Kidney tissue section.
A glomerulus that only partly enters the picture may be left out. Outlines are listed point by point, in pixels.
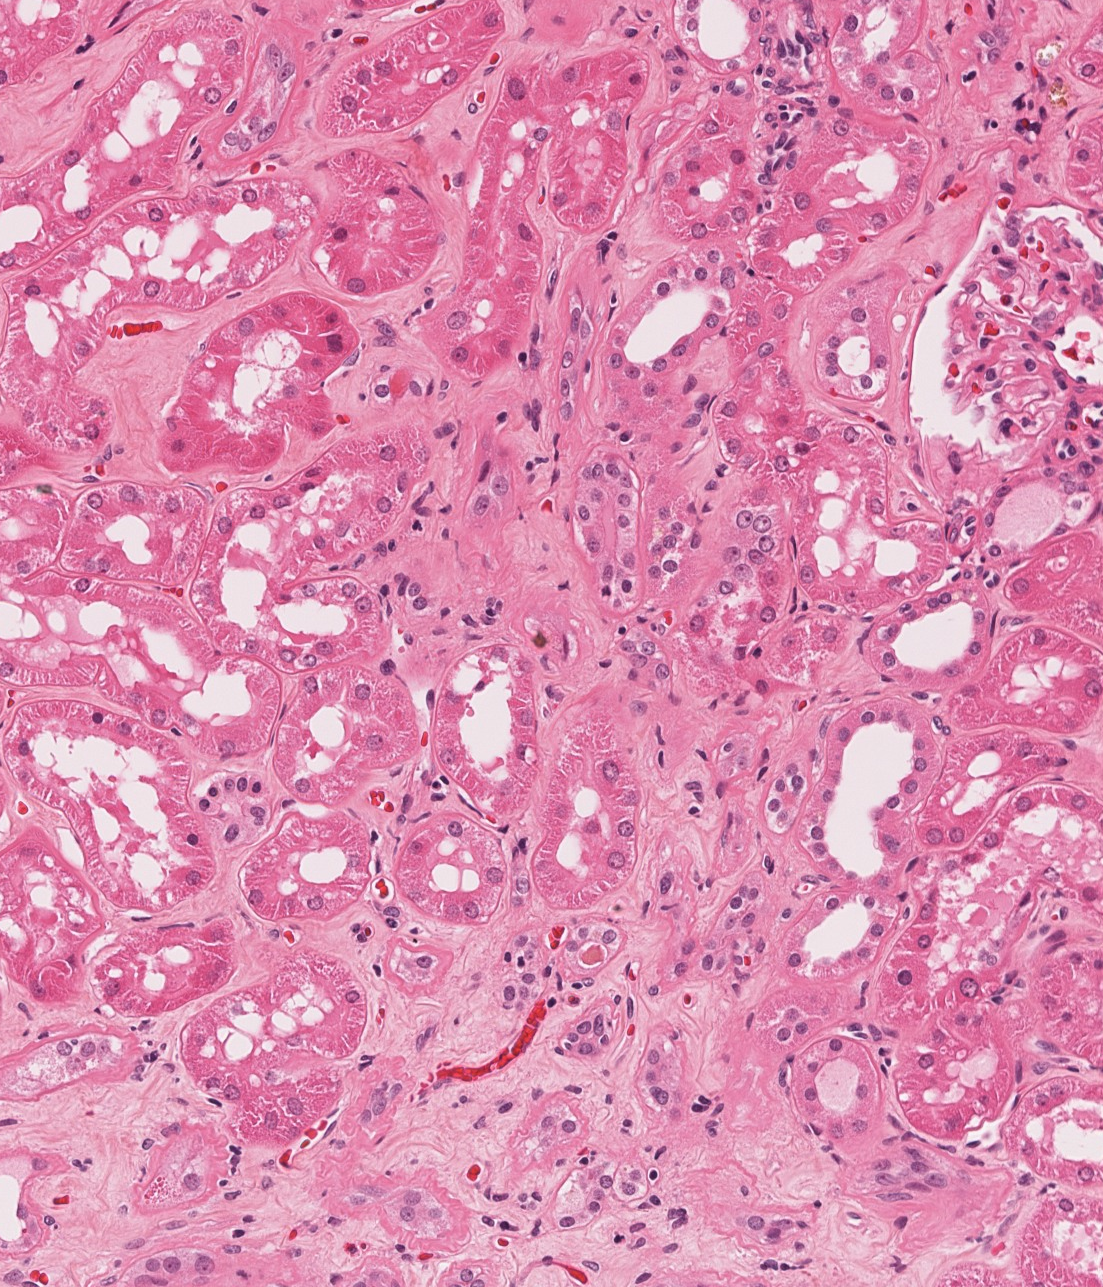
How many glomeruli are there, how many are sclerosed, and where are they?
No glomeruli in this field.